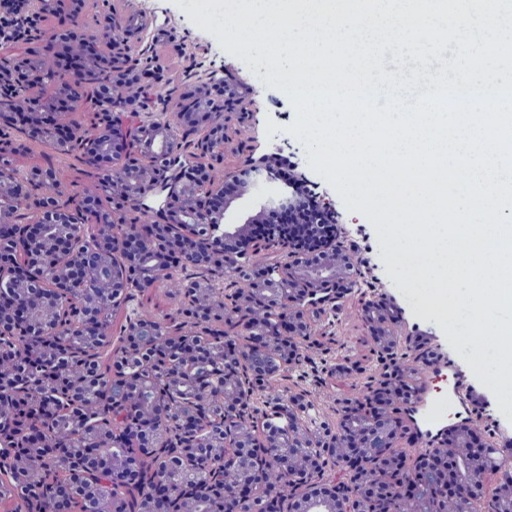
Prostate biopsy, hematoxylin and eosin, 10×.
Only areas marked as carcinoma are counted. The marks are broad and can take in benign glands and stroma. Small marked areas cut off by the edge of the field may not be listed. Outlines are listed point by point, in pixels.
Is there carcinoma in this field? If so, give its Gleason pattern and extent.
Yes: adenocarcinoma of the prostate, Gleason pattern 4.
Pattern 4 in about 75% of the tissue.
Pattern 4:
0,287 0,511 511,511 508,443 401,433 414,363 301,150 263,142 225,77 134,138